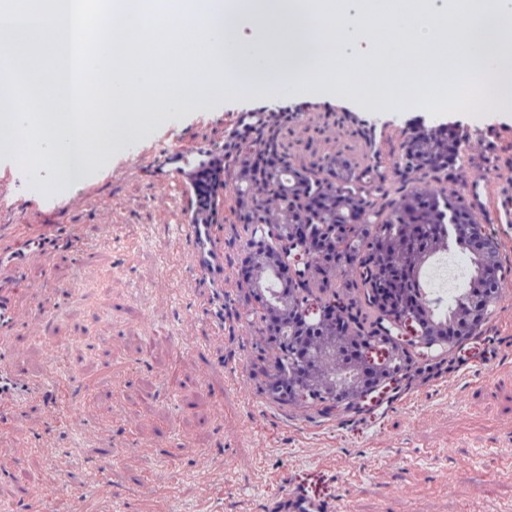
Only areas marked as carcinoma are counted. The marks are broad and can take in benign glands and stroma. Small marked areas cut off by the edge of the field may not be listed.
H&E section of a prostate core biopsy.
Adenocarcinoma, Gleason pattern 4 in about 40% of the tissue.